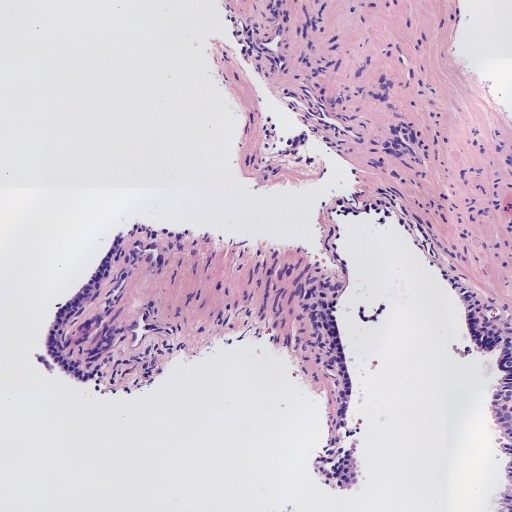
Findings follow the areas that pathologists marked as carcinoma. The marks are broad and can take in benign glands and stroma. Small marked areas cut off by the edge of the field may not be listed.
Prostate tissue from a needle core, H&E.
No carcinoma. Benign prostate.